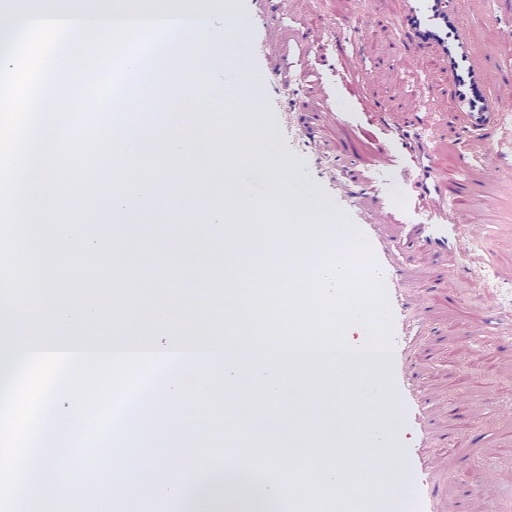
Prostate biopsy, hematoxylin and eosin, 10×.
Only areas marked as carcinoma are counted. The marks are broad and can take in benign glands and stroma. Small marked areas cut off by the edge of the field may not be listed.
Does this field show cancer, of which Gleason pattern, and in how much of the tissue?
Benign prostatic tissue; no carcinoma.